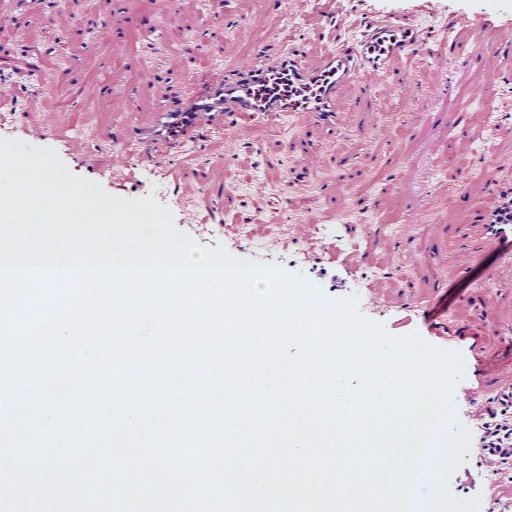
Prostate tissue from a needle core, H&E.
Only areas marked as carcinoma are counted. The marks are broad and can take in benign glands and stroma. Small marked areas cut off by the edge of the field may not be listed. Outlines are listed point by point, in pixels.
Benign prostatic tissue; no carcinoma.